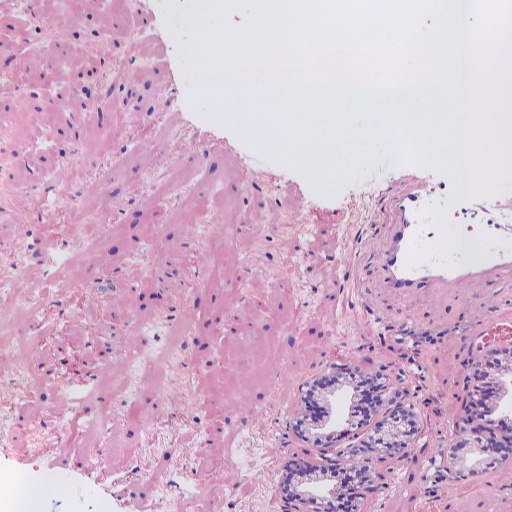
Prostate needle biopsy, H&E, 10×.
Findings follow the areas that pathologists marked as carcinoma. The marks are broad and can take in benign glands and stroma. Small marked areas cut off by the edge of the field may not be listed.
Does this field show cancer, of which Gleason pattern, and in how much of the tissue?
No carcinoma. Benign prostate.